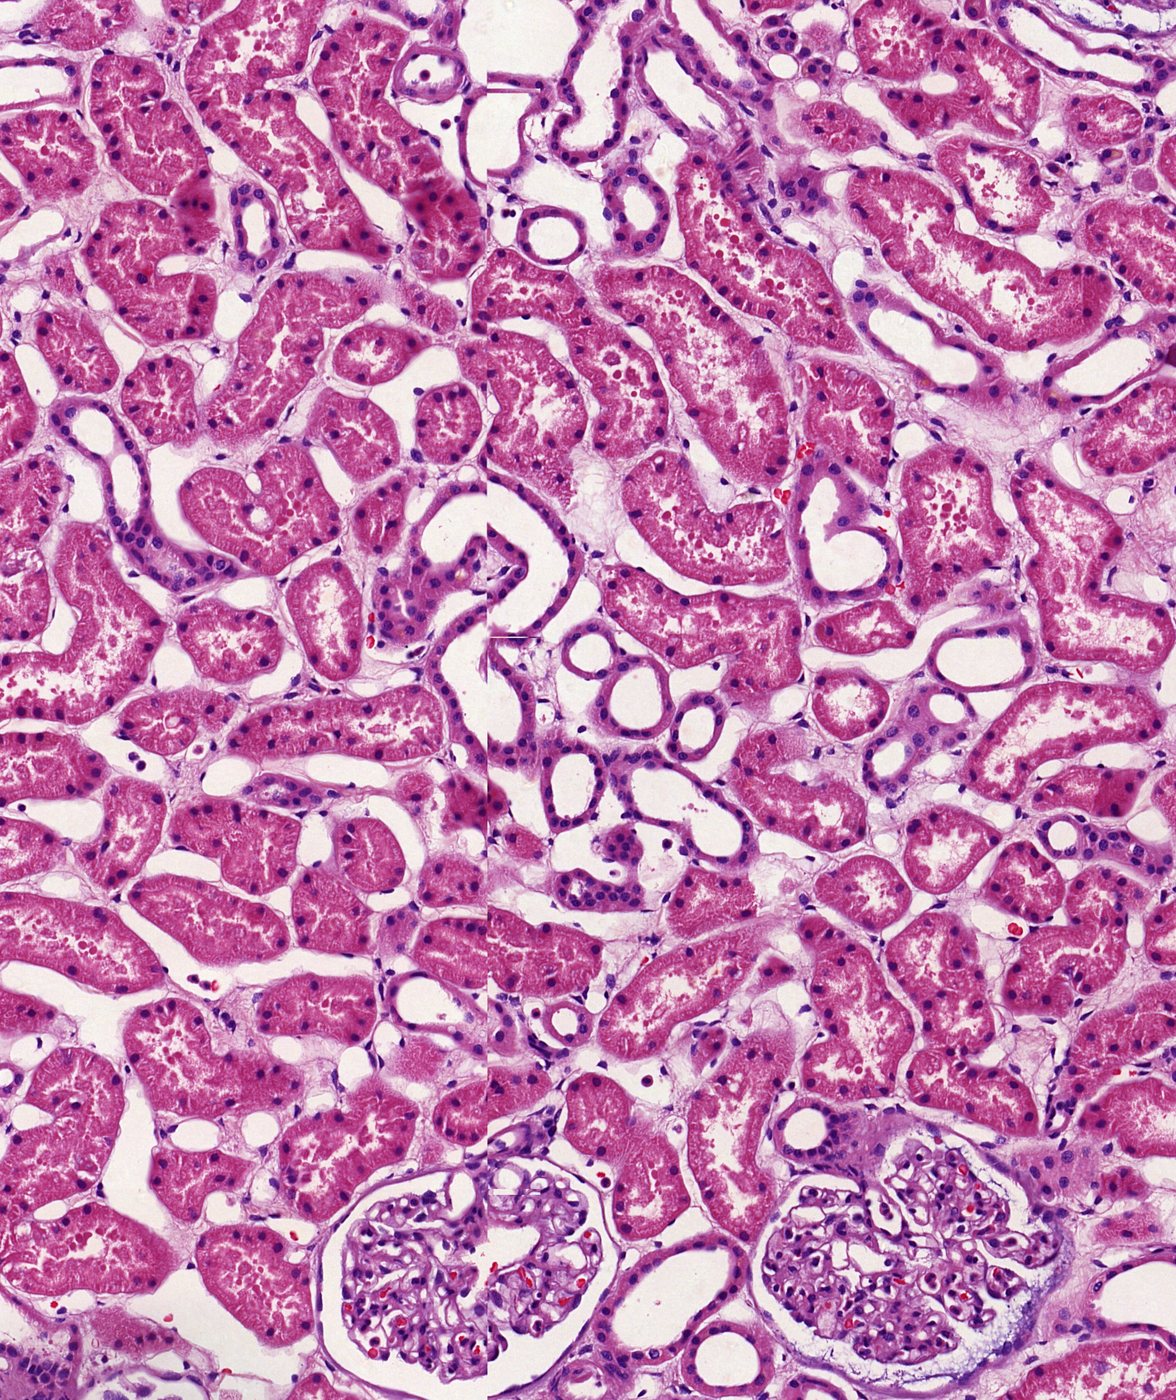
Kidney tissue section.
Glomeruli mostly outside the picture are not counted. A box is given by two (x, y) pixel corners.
Normal glomerulus: (292, 1136)-(632, 1399) (cut by the edge)
Normal glomerulus: (745, 1109)-(1071, 1389)
2 glomeruli, none sclerosed.